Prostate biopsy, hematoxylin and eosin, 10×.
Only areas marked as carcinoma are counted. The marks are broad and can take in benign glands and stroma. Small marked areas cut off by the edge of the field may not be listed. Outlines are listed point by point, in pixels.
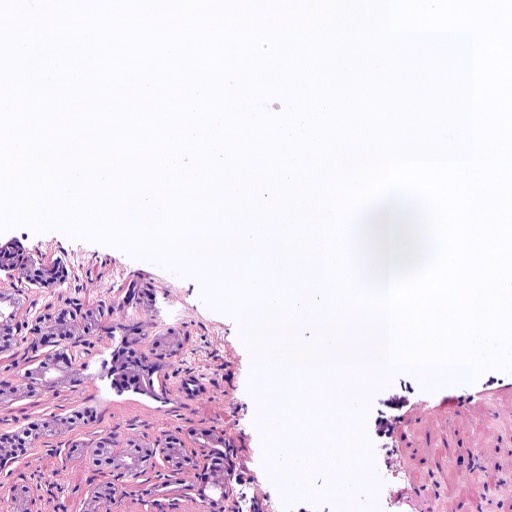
Adenocarcinoma of the prostate, Gleason pattern 4 in under 5% of the tissue.
Cribriform pattern: absent.
Pattern 4:
(117, 482) (110, 478) (96, 482) (85, 491) (73, 511) (98, 511) (98, 508) (101, 506) (106, 506) (109, 509) (117, 505) (119, 502)